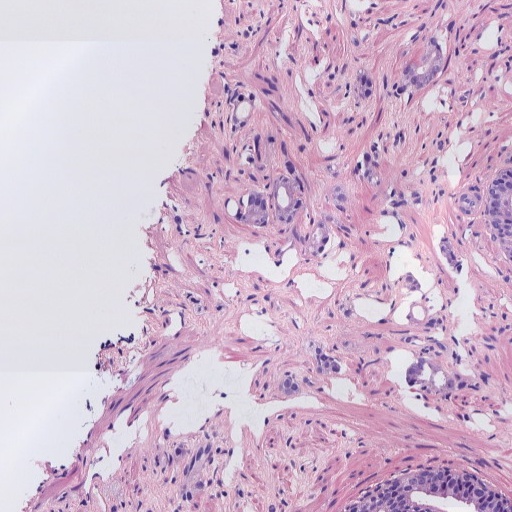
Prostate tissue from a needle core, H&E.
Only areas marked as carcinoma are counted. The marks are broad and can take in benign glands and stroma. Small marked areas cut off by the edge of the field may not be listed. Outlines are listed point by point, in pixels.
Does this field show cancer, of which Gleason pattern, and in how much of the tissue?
Yes: adenocarcinoma, Gleason pattern 3.
Pattern 3 in about 20% of the tissue.
Pattern 3:
448,0 440,0 433,6 425,23 407,38 399,36 393,28 393,10 399,0 365,0 366,45 357,61 341,72 340,100 346,126 324,131 312,139 285,168 268,172 262,163 257,146 260,113 249,82 237,72 218,69 211,116 220,127 224,140 227,183 222,188 222,201 227,205 228,218 241,229 255,230 260,236 285,242 296,240 316,252 324,269 330,311 334,311 337,266 324,233 325,205 315,185 314,170 341,140 344,142 334,160 331,196 341,252 346,249 357,188 371,184 378,189 383,204 399,205 417,214 421,220 422,243 443,274 460,278 466,274 462,252 454,243 456,227 463,226 470,216 478,195 476,185 464,184 453,192 442,194 433,179 417,184 396,184 382,174 399,137 396,115 400,108 413,102 443,71 450,58 450,49 438,38 438,21
273,376 278,394 295,395 314,383 341,381 360,373 388,369 399,382 426,399 431,407 443,408 450,413 457,411 464,382 469,385 481,378 488,381 488,376 479,368 469,350 461,349 450,340 427,339 413,349 381,349 359,355 337,349 334,341 335,313 331,313 324,330 315,333 307,345 299,350 301,362 291,369 282,366